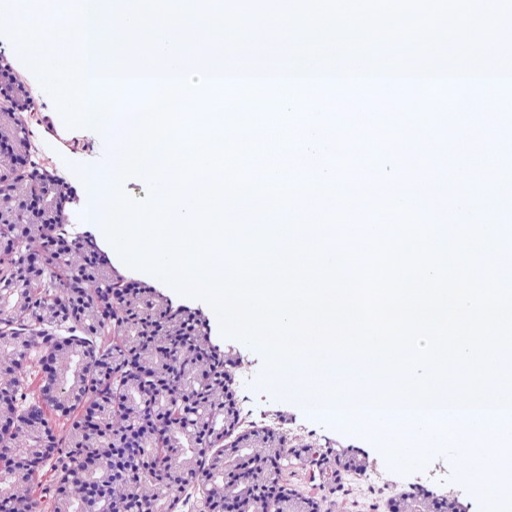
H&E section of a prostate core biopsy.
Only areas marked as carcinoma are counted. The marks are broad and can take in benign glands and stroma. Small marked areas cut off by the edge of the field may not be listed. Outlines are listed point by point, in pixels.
Diagnosis: adenocarcinoma of the prostate
Gleason pattern 4: nearly all of the tissue
No cribriform glands.
Pattern 4:
0,324 0,511 464,511 418,474 384,477 365,447 269,407 264,393 239,393 237,374 259,361 215,341 200,304 118,267 99,273 103,257
0,65 2,297 21,280 32,276 79,228 73,227 71,207 78,205 78,188 60,172 53,157 41,146 41,139 49,138 73,156 78,156 79,149 69,133 59,131 50,108